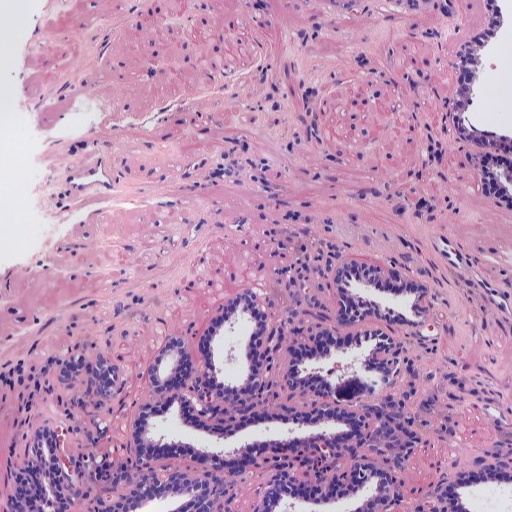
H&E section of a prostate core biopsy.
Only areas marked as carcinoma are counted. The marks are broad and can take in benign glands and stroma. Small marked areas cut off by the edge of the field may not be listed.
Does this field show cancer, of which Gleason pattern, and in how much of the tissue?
No carcinoma. Benign prostate.